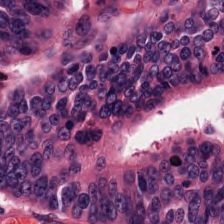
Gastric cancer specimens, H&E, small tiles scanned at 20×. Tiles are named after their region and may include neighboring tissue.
Tumor epithelium.
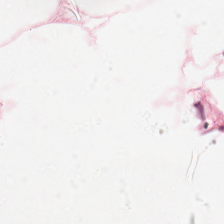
Adipose tissue.